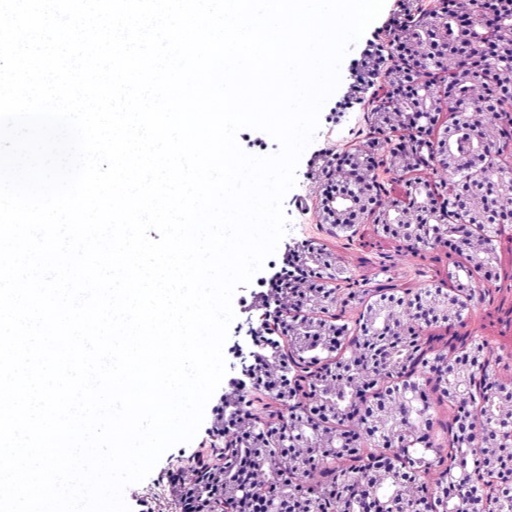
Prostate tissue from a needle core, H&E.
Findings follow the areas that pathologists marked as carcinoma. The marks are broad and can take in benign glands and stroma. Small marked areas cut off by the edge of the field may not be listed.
Diagnosis: prostatic adenocarcinoma
Gleason pattern 4: about 90% of the tissue
No cribriform glands.